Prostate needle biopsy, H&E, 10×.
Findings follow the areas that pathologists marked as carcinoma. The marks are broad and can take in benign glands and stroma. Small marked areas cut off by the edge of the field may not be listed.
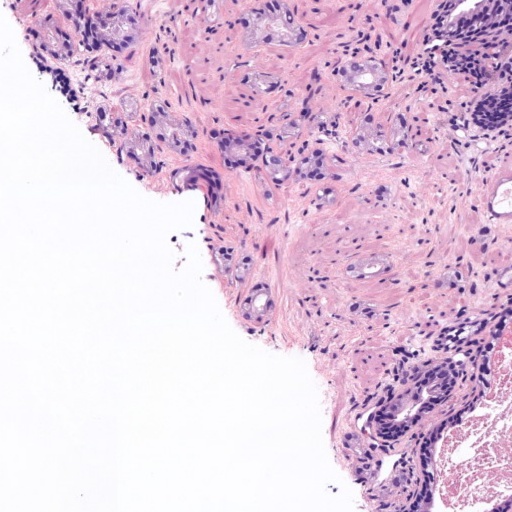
Diagnosis: adenocarcinoma
Gleason pattern 4: about 30% of the tissue